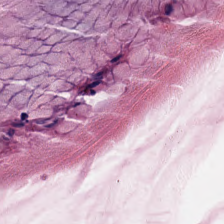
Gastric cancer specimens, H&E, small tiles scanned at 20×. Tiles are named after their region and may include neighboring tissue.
Tissue class: mucus.